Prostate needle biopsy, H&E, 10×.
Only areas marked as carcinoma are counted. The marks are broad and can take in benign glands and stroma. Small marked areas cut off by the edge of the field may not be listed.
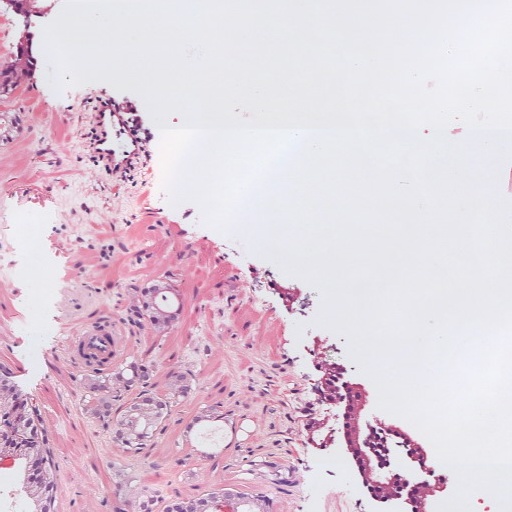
Diagnosis: adenocarcinoma
Gleason pattern 4: about 20% of the tissue
No cribriform glands.